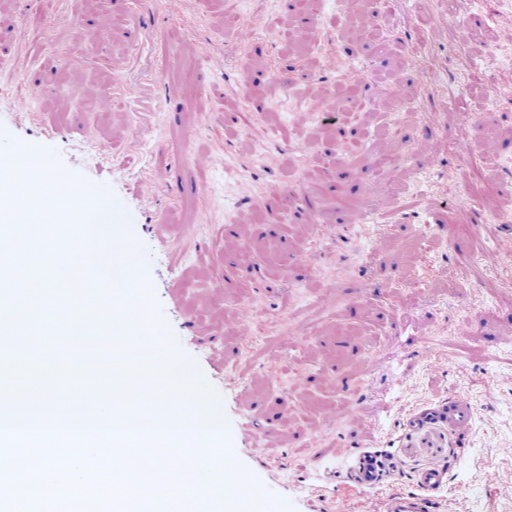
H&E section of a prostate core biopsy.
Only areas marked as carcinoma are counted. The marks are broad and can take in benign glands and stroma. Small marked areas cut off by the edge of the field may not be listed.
No carcinoma. Benign prostate.